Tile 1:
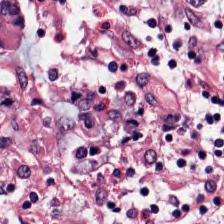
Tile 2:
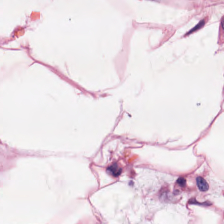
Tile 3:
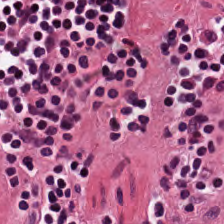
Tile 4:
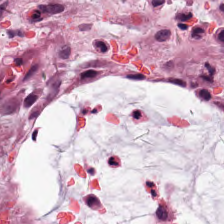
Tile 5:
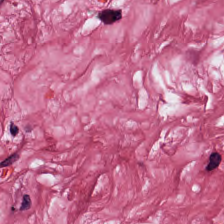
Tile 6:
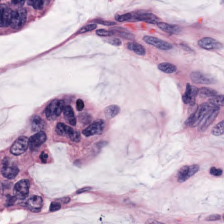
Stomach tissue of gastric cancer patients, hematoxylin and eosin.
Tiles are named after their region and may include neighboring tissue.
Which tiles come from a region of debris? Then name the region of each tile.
Tile 1.
Tile 1: debris.
Tile 2: adipose tissue.
Tile 3: lymphocyte aggregate.
Tile 4: mucus.
Tile 5: stroma.
Tile 6: mucus.